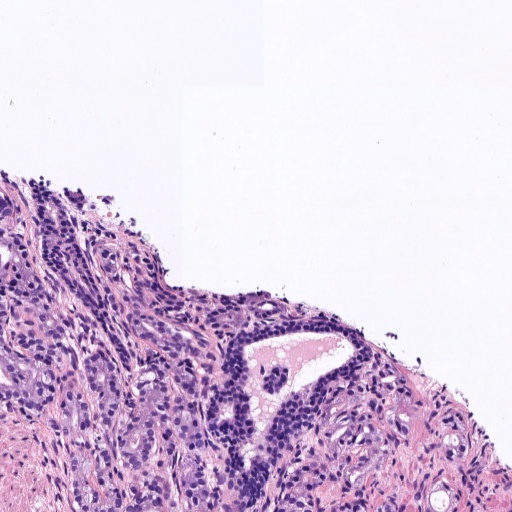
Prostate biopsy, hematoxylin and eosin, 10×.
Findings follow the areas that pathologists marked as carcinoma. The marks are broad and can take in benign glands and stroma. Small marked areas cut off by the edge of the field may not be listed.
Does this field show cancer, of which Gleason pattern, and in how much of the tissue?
Yes: adenocarcinoma of the prostate, Gleason pattern 4.
Pattern 4 in about 40% of the tissue.
No cribriform glands.